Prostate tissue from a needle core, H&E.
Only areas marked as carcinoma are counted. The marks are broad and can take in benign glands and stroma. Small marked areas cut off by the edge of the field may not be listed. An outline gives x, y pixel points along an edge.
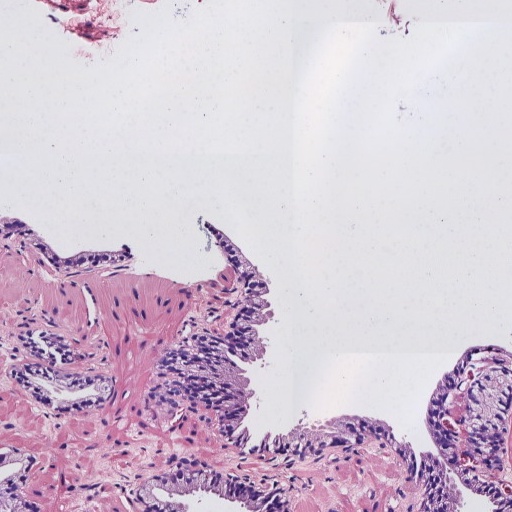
Benign prostatic tissue; no carcinoma.